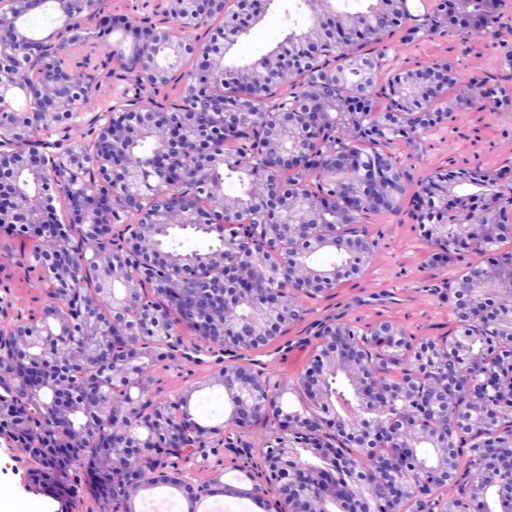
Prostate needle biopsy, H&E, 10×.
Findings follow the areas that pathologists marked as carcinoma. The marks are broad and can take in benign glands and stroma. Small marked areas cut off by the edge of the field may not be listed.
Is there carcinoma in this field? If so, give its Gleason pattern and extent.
Yes: prostatic adenocarcinoma, Gleason pattern 4.
Pattern 4 in nearly all of the tissue.
No cribriform glands.